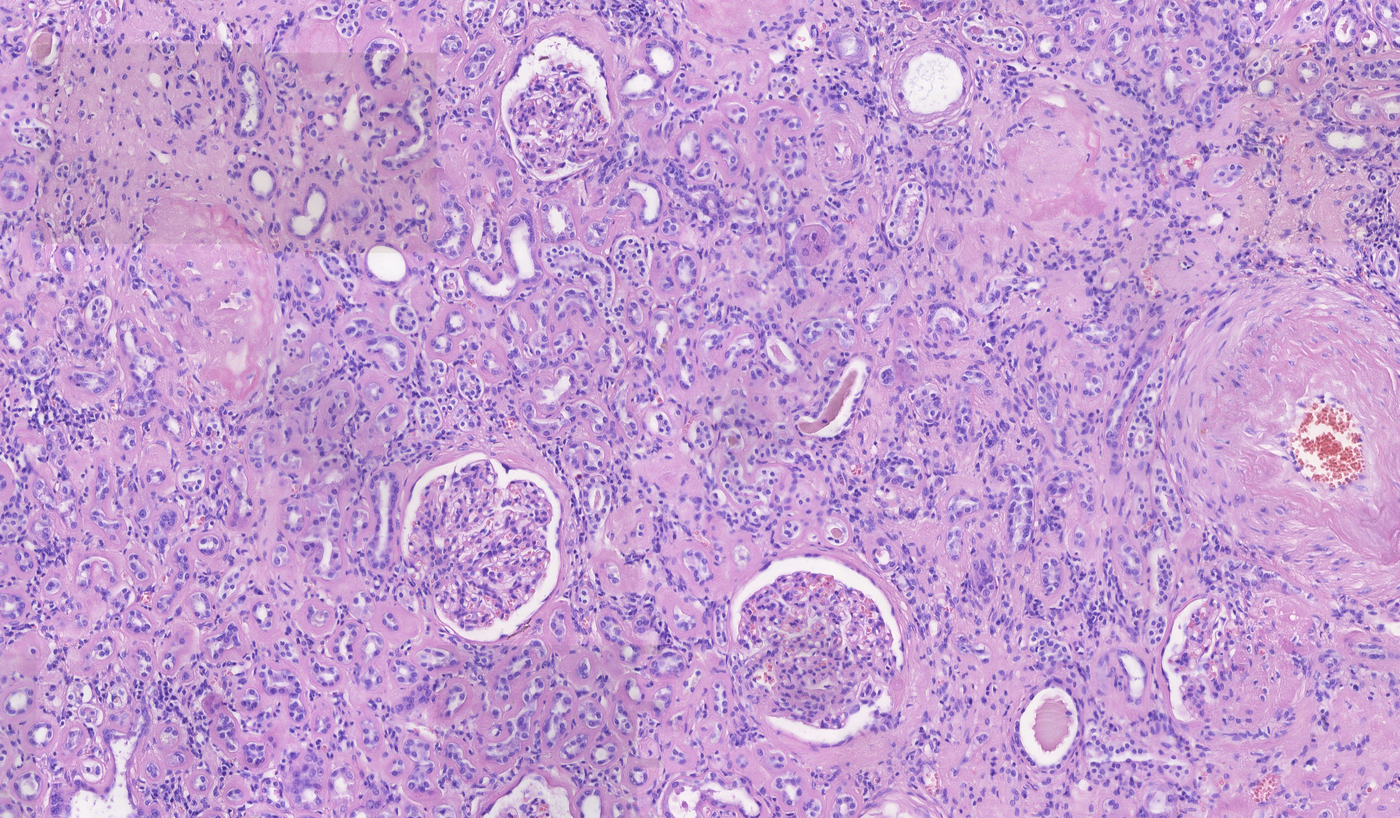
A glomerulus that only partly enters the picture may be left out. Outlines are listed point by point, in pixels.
Section of human kidney stained with hematoxylin and eosin.
6 glomeruli: 4 non-sclerosed and 2 sclerotic.
Sclerotic:
- (154, 205) (144, 239) (145, 274) (175, 346) (219, 401) (254, 394) (278, 329) (279, 291) (268, 259) (250, 230) (219, 206) (189, 196)
- (1045, 92) (1004, 138) (1001, 194) (1026, 225) (1103, 216) (1121, 184) (1111, 127) (1101, 113)
Non-sclerosed:
- (492, 444) (455, 449) (419, 469) (403, 490) (397, 538) (430, 623) (473, 643) (499, 641) (538, 616) (557, 593) (573, 547) (570, 495) (557, 473) (537, 457)
- (567, 29) (542, 39) (518, 58) (504, 76) (498, 101) (497, 129) (518, 173) (538, 192) (567, 184) (602, 154) (616, 128) (618, 101) (609, 57) (589, 38)
- (783, 550) (742, 578) (731, 600) (726, 662) (731, 689) (755, 727) (779, 743) (834, 745) (855, 739) (886, 721) (907, 690) (908, 614) (892, 589) (857, 556) (831, 547)
- (1180, 603) (1161, 638) (1158, 665) (1168, 721) (1183, 737) (1220, 747) (1260, 747) (1303, 737) (1319, 722) (1329, 683) (1321, 662) (1301, 639) (1217, 593) (1196, 593)